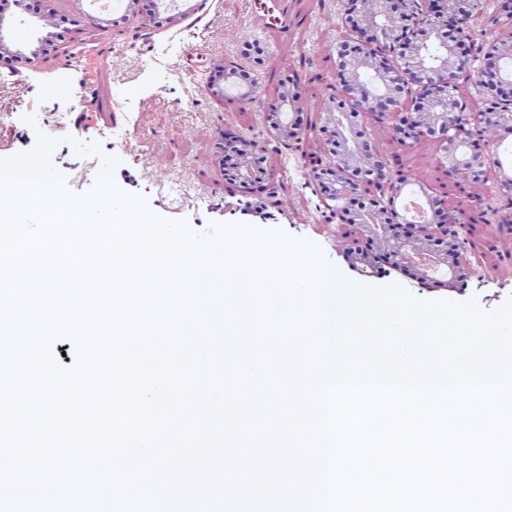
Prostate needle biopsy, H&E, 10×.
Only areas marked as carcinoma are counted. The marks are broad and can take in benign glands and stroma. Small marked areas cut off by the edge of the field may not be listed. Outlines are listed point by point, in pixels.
Diagnosis: adenocarcinoma
Gleason pattern 3: about 40% of the tissue
Pattern 3:
208,50 207,93 228,126 217,168 240,196 276,191 288,157 307,143 366,188 427,139 454,186 482,189 499,170 473,124 487,105 511,101 511,0 329,0 326,38 305,74 285,68 279,44 257,25